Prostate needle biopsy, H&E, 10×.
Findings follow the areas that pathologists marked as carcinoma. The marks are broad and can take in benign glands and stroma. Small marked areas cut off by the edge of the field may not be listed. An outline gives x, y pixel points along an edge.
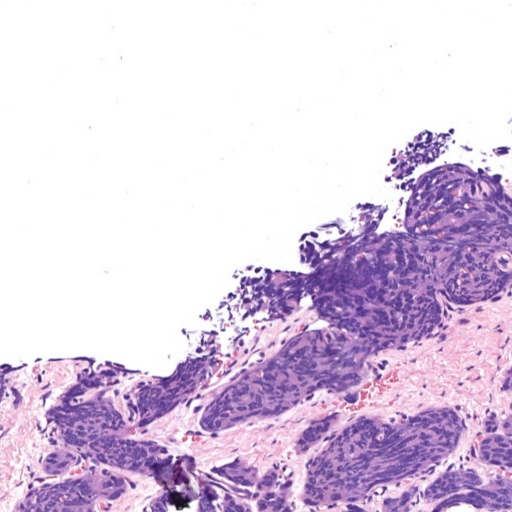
Diagnosis: adenocarcinoma
Gleason pattern 5: about 55% of the tissue
Pattern 5:
215,356 202,356 185,364 166,379 133,386 131,400 139,413 136,424 124,418 115,401 98,397 78,404 73,402 115,381 122,373 121,367 99,369 77,379 45,414 46,423 57,426 60,430 58,436 62,445 44,460 42,472 52,477 67,477 45,482 29,490 16,500 9,511 96,511 94,507 100,497 113,504 119,503 128,495 131,481 125,476 119,476 118,470 150,476 170,456 169,448 158,440 131,439 127,433 136,429 137,423 142,425 147,420 165,414 189,398 214,376 219,365
507,188 469,167 434,170 407,204 403,236 359,243 308,276 271,273 264,281 266,322 295,314 307,291 313,310 329,324 297,334 238,375 199,416 198,431 266,424 318,393 356,403 371,379 367,358 434,336 440,321 436,291 462,308 498,295 511,282
214,472 231,484 223,491 222,511 292,511 293,484 284,478 283,464 274,466 263,477 256,464 246,459 232,460
511,481 501,473 490,486 467,468 454,470 427,485 415,484 369,508 370,500 381,489 422,477 449,457 461,419 446,407 420,413 399,427 371,416 353,420 339,429 347,416 342,411 317,419 292,450 292,457 297,458 316,445 323,446 306,463 305,481 296,495 297,501 309,511 412,511 419,503 427,505 430,511 456,507 511,511
487,411 479,420 478,432 483,437 472,449 471,460 482,466 503,468 511,474 511,416 500,422 495,409